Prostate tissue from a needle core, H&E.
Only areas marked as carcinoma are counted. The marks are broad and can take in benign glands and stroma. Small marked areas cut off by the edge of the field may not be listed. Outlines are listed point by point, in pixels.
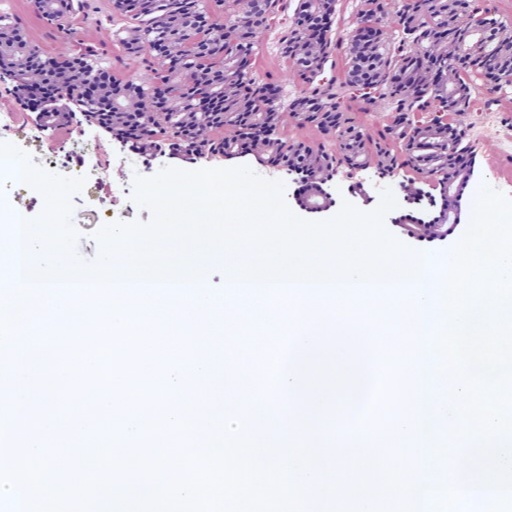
Diagnosis: prostatic adenocarcinoma
Gleason pattern 4: about 90% of the tissue
Pattern 4:
(0, 18) (0, 79) (63, 138) (150, 174) (252, 160) (288, 176) (308, 215) (338, 203) (334, 182) (366, 208) (371, 181) (395, 180) (387, 221) (419, 244) (462, 223) (483, 127) (511, 101) (511, 22) (475, 0) (22, 0) (63, 30) (52, 47)